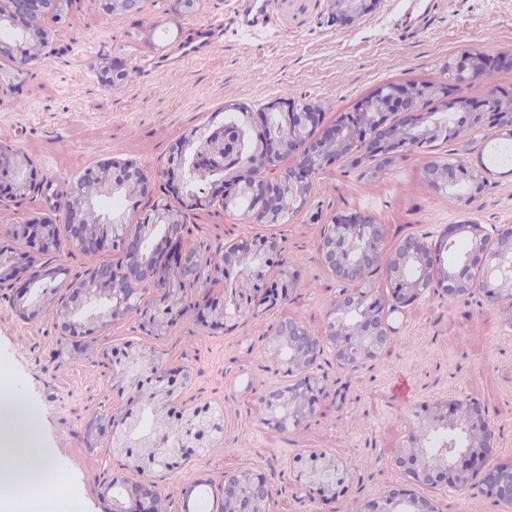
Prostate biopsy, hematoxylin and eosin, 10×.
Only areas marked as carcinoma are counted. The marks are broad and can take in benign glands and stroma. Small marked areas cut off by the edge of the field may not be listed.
Prostatic adenocarcinoma, Gleason pattern 3 in about 85% of the tissue.